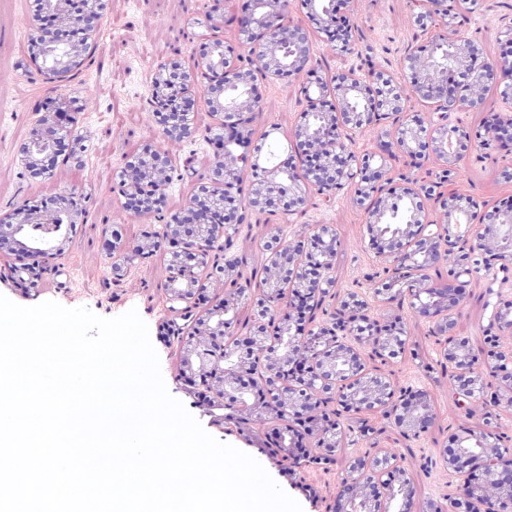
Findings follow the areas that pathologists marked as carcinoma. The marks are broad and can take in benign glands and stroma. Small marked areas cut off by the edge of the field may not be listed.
Prostate biopsy, hematoxylin and eosin, 10×.
Adenocarcinoma of the prostate, Gleason pattern 4 in about 60% and pattern 3 in under 5% of the tissue.
Cribriform pattern: absent.